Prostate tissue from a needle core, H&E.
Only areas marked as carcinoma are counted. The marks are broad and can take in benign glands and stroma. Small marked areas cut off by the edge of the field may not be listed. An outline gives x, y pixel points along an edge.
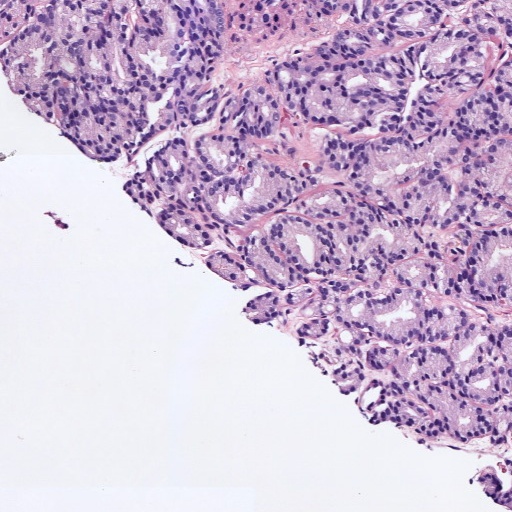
Adenocarcinoma, Gleason pattern 4 in nearly all of the tissue.
Cribriform pattern: absent.
Pattern 4:
0,0 0,75 123,167 171,261 369,426 473,455 465,482 511,511 511,0